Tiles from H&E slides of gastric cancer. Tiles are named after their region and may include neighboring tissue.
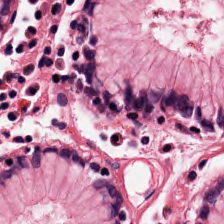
Tissue type: normal gastric mucosa.